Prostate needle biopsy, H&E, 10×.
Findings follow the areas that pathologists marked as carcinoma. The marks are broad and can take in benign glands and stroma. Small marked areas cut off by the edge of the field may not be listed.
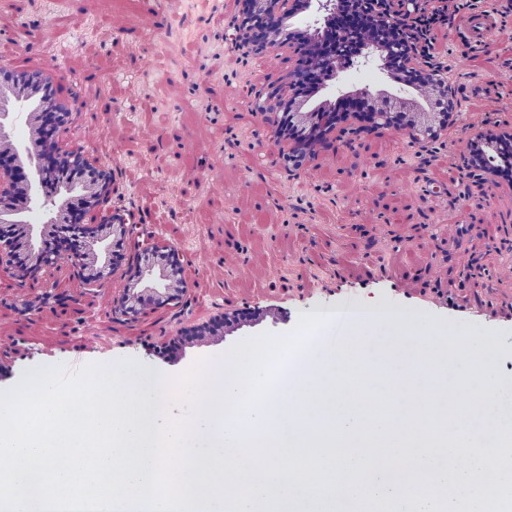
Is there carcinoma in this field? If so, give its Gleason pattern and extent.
Benign prostatic tissue; no carcinoma.